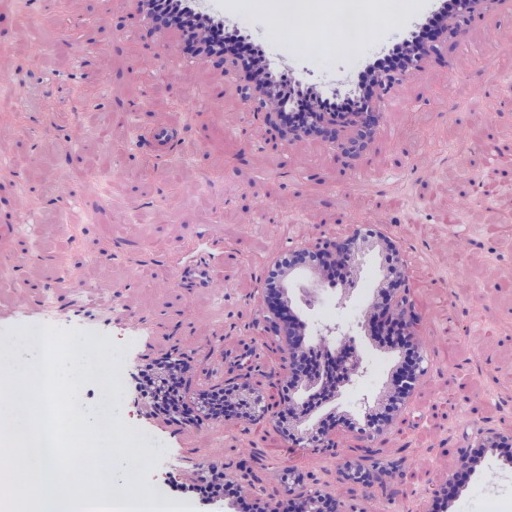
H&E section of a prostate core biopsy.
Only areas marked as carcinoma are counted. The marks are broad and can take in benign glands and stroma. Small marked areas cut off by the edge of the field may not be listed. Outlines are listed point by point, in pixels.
No carcinoma. Benign prostate.